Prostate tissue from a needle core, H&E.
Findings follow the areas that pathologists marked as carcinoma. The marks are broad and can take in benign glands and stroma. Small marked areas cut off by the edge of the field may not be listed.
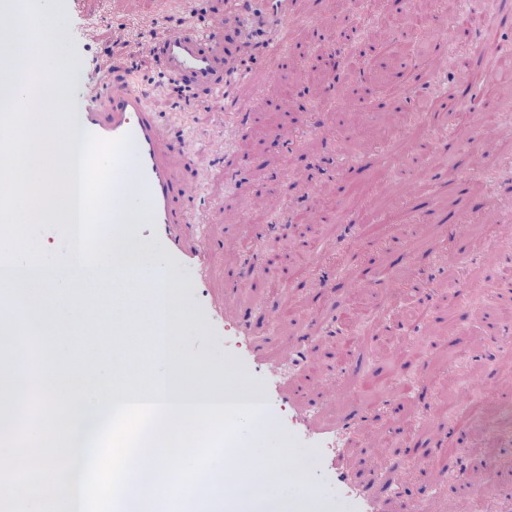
No carcinoma. Benign prostate.